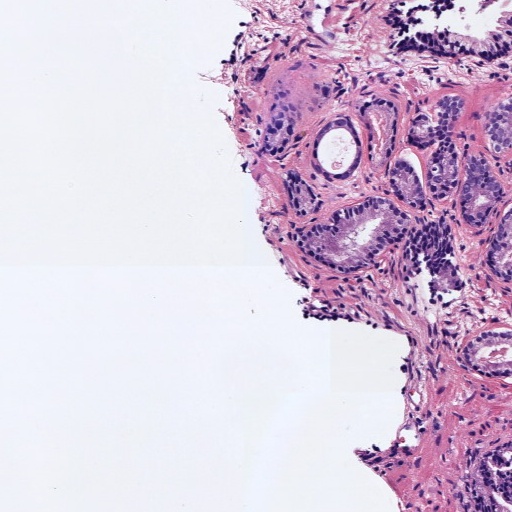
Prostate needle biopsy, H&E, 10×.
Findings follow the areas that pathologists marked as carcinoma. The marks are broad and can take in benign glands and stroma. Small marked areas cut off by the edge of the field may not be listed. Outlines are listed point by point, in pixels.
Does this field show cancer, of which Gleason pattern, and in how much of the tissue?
Yes: adenocarcinoma of the prostate, Gleason pattern 4.
Pattern 4 in under 5% of the tissue.
Cribriform pattern: absent.
Pattern 4:
511,424 488,434 467,458 464,472 479,511 511,511